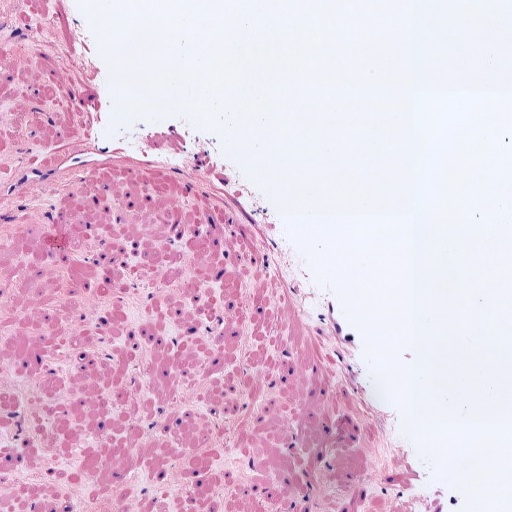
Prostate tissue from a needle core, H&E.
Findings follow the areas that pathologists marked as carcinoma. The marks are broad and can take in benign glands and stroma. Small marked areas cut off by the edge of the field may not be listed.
No carcinoma. Benign prostate.